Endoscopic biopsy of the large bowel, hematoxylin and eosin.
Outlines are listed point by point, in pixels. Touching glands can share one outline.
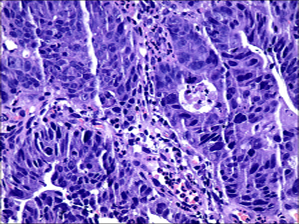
Tumor:
0,0 1,103 31,84 51,82 98,106 112,123 128,125 137,59 112,0
0,153 0,223 198,223 171,213 90,131 52,123
167,14 177,60 155,68 162,116 221,169 227,195 298,223 298,0 214,6 202,20 209,45
The findings are those of colorectal adenocarcinoma.